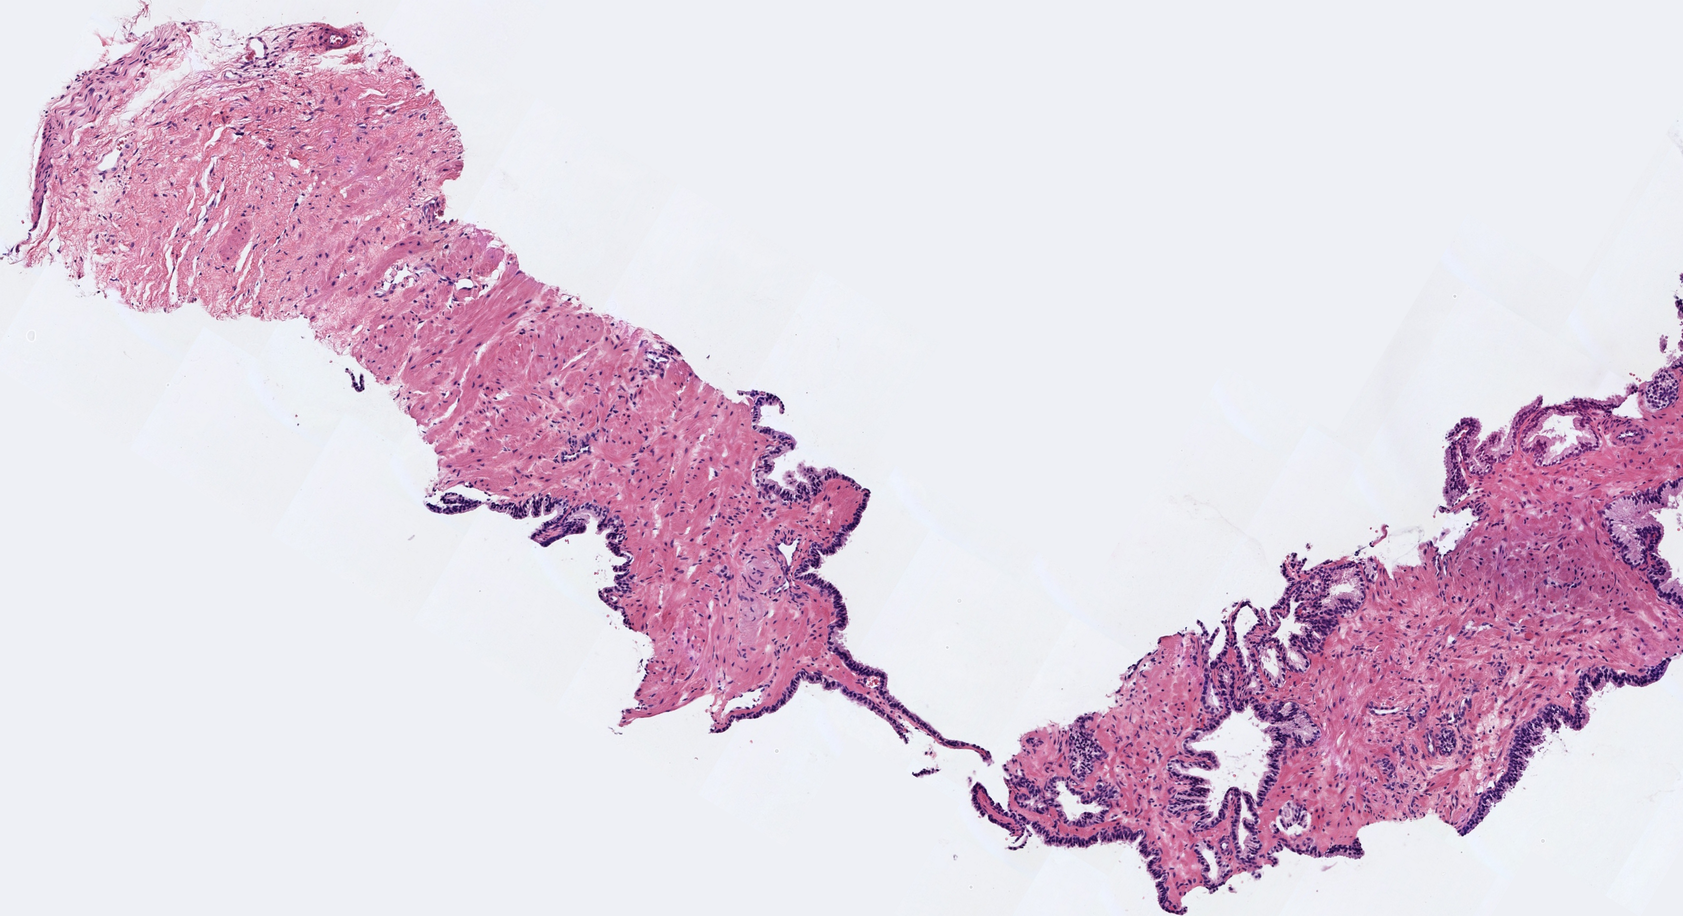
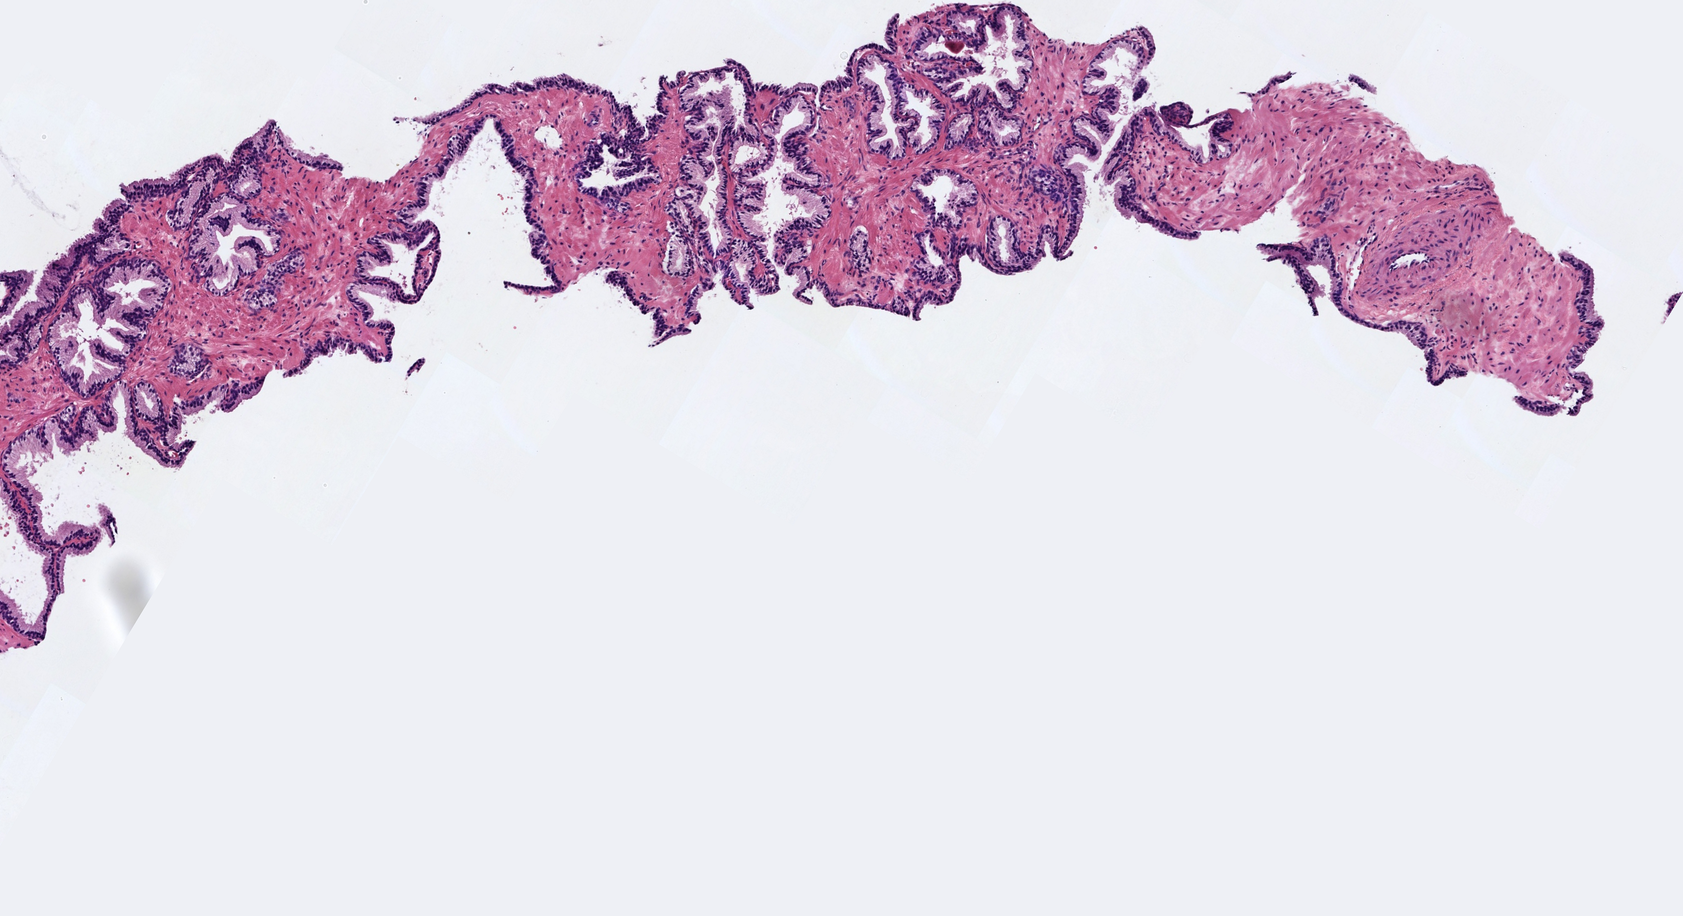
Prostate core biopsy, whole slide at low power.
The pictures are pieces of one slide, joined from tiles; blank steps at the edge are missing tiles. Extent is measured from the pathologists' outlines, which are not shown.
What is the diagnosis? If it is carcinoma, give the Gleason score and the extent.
Diagnosis: benign prostatic tissue, negative for malignancy.